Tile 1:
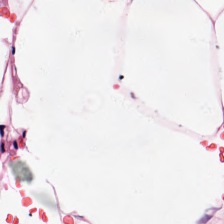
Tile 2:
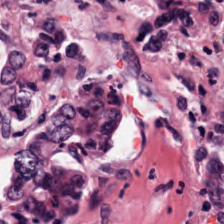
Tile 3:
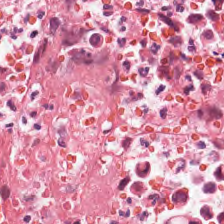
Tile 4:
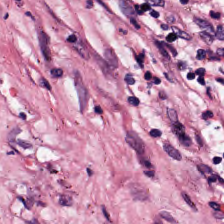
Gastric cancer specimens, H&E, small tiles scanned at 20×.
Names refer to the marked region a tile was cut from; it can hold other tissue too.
Tile 1: adipose tissue.
Tile 2: tumor epithelium.
Tile 3: debris.
Tile 4: stroma.